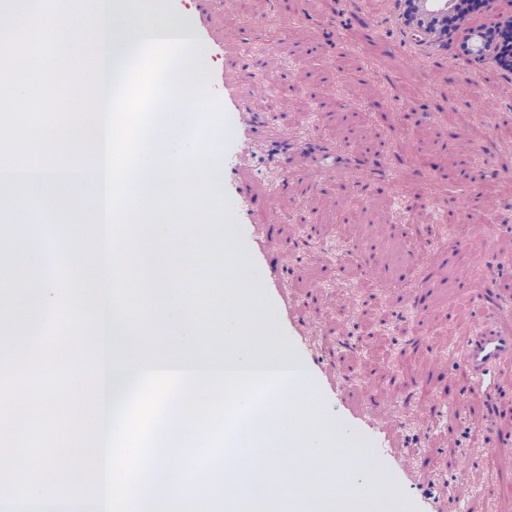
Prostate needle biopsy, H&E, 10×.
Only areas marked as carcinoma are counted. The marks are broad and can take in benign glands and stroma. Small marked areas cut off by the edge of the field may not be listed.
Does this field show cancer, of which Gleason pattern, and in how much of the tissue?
Benign prostatic tissue; no carcinoma.